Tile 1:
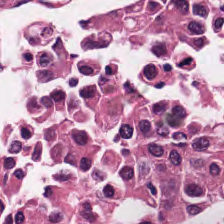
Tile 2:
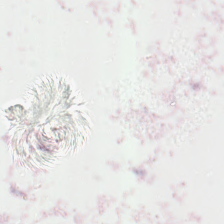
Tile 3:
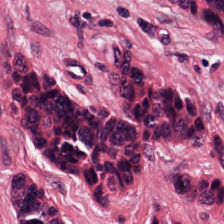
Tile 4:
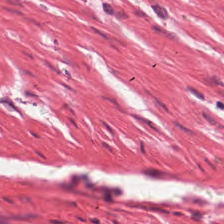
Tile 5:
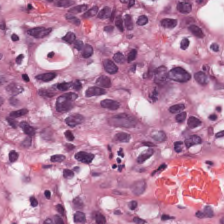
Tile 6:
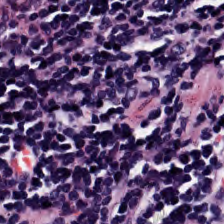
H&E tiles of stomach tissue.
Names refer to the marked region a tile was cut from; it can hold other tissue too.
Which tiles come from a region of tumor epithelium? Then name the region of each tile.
Tiles 1, 3 and 5.
Tile 1: tumor epithelium.
Tile 2: mucus.
Tile 3: tumor epithelium.
Tile 4: muscle.
Tile 5: tumor epithelium.
Tile 6: lymphocyte aggregate.